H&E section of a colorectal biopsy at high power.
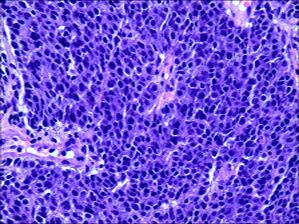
Diagnosis: adenocarcinoma.